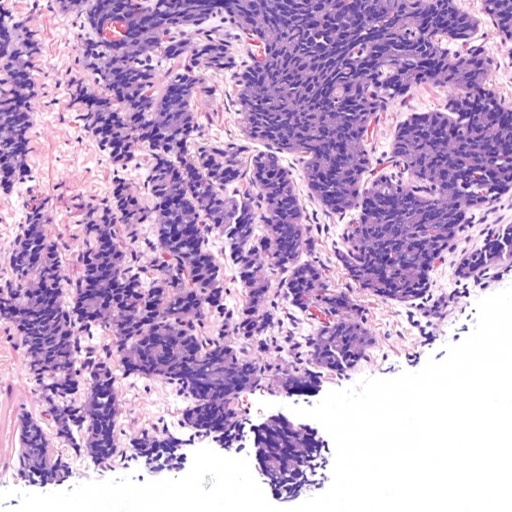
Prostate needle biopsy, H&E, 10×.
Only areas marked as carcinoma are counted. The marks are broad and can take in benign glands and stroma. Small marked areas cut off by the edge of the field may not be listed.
Prostatic adenocarcinoma, Gleason pattern 5 in about 85% of the tissue.